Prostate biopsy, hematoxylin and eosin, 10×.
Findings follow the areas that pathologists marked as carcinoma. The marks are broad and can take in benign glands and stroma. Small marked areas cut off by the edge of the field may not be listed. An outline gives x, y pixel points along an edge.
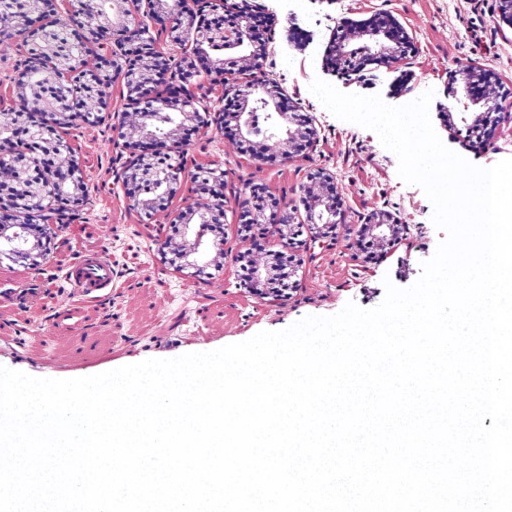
Diagnosis: prostatic adenocarcinoma
Gleason pattern 4: about 50% of the tissue
Pattern 4:
0,0 1,273 23,278 58,260 59,223 83,217 94,202 76,125 113,122 113,204 137,226 172,214 168,275 208,285 229,277 241,296 263,302 303,295 320,252 314,244 341,233 349,218 340,177 324,166 242,183 222,163 190,165 191,149 215,124 200,84 274,63 259,0